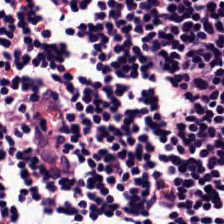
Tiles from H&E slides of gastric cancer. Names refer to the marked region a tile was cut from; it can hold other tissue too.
Region of lymphocyte aggregate.
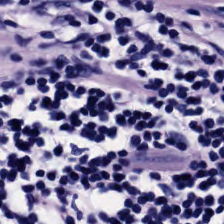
Region of lymphocyte aggregate.
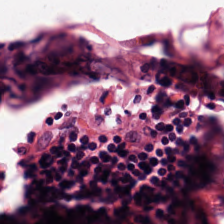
Region of lymphocyte aggregate.
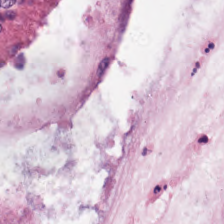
Region of mucus.
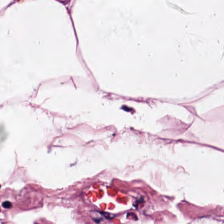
Region of adipose tissue.
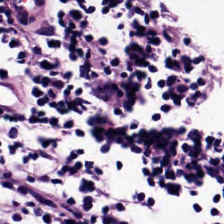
Region of lymphocyte aggregate.